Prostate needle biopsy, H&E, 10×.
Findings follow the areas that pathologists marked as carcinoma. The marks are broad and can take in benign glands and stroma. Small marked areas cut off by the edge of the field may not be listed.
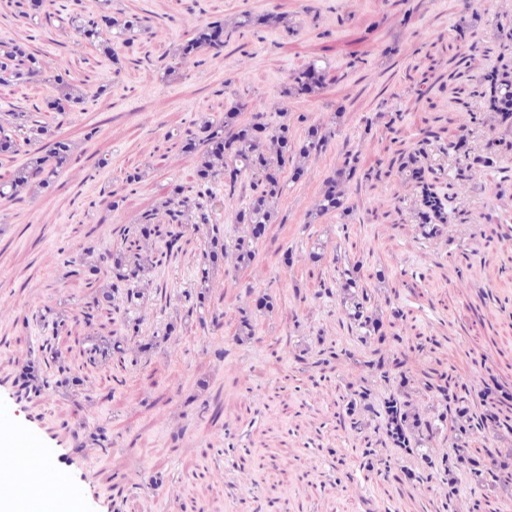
Diagnosis: adenocarcinoma
Gleason pattern 5: about 80% of the tissue